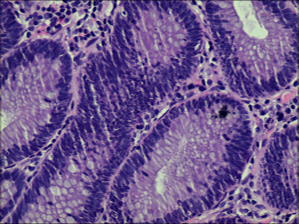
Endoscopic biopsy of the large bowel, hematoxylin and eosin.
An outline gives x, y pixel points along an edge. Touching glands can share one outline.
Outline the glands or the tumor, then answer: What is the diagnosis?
Glands:
(8, 0) (0, 0) (0, 54) (11, 48) (22, 34) (21, 26) (14, 17) (12, 4)
(56, 42) (27, 42) (0, 63) (0, 166) (29, 156) (60, 126) (69, 103) (71, 60)
(19, 170) (0, 174) (0, 220) (11, 210) (23, 186) (24, 176)
(182, 0) (125, 0) (112, 53) (89, 54) (76, 118) (6, 223) (93, 223) (132, 125) (199, 62) (203, 31)
(241, 104) (206, 95) (174, 107) (116, 178) (109, 206) (114, 222) (180, 223) (210, 207) (250, 159)
(206, 0) (207, 19) (231, 89) (247, 95) (264, 90) (273, 94) (298, 69) (298, 0)
(298, 125) (274, 133) (265, 153) (262, 182) (276, 207) (298, 209)
Low-grade intraepithelial neoplasia.